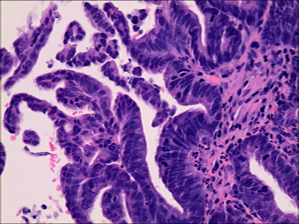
Colorectal mucosa, biopsy, H&E.
The findings are those of colorectal adenocarcinoma.